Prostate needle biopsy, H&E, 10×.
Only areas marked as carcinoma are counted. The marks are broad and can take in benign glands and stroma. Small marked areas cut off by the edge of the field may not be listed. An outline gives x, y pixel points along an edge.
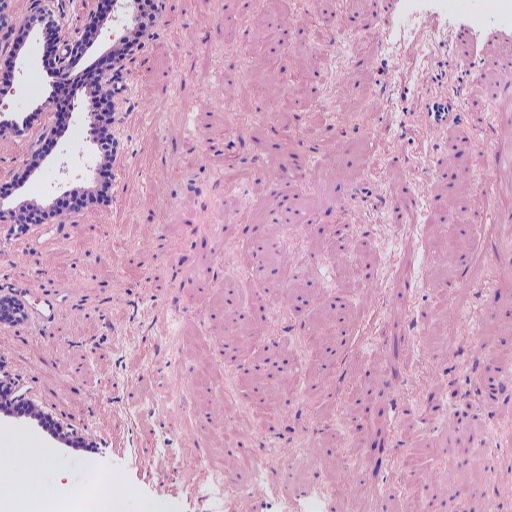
Benign prostatic tissue; no carcinoma.